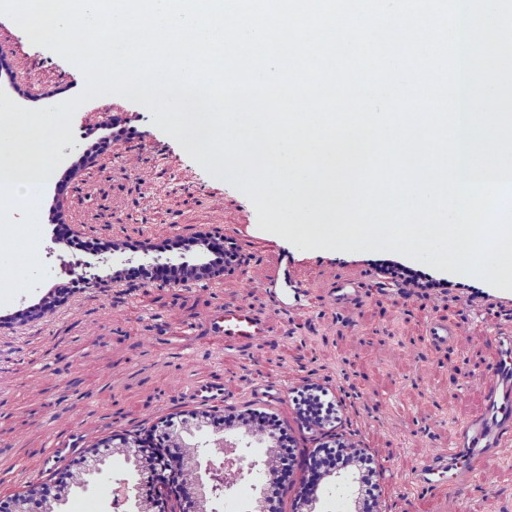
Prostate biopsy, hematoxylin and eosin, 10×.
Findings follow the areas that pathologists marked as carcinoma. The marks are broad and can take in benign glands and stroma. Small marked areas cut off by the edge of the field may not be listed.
Benign prostatic tissue; no carcinoma.